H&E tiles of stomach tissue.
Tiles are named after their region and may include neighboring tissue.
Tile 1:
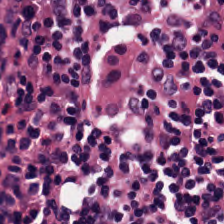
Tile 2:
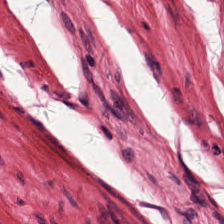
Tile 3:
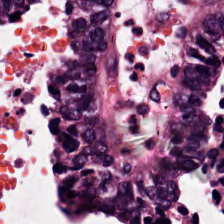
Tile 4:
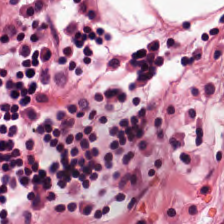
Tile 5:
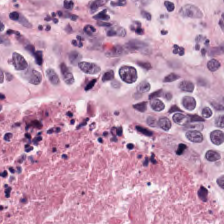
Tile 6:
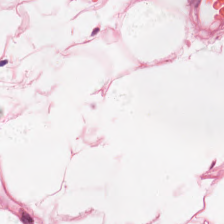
Tile 1: lymphocyte aggregate.
Tile 2: smooth muscle.
Tile 3: tumor epithelium.
Tile 4: lymphocyte aggregate.
Tile 5: debris.
Tile 6: adipose tissue.